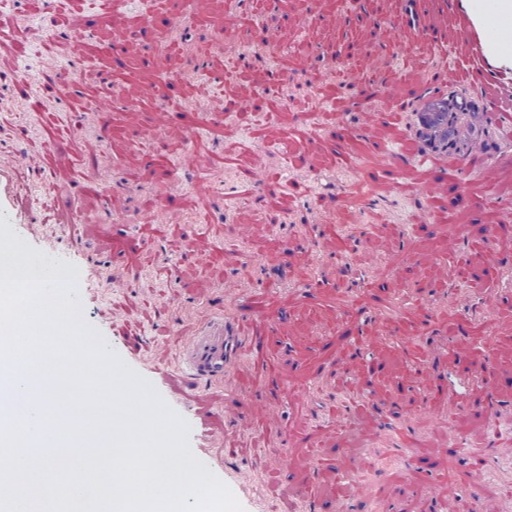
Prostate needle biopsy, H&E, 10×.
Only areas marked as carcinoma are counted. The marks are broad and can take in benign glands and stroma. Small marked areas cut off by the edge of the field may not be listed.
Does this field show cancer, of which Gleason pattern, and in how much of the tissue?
Yes: adenocarcinoma of the prostate, Gleason pattern 4.
Pattern 4 in under 5% of the tissue.
No cribriform glands.